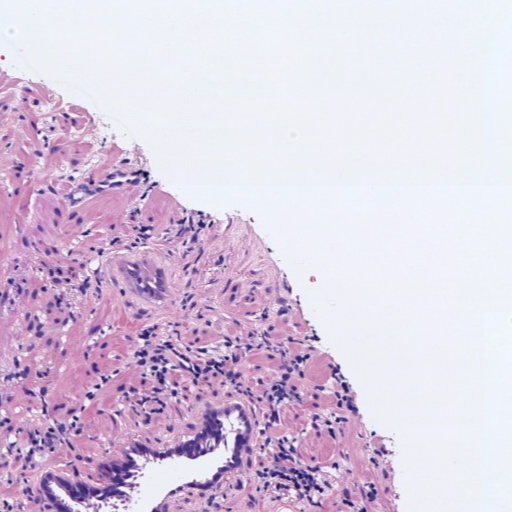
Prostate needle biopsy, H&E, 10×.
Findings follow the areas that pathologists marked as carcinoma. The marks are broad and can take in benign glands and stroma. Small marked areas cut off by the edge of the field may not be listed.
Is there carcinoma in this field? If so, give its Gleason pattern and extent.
Benign prostatic tissue; no carcinoma.